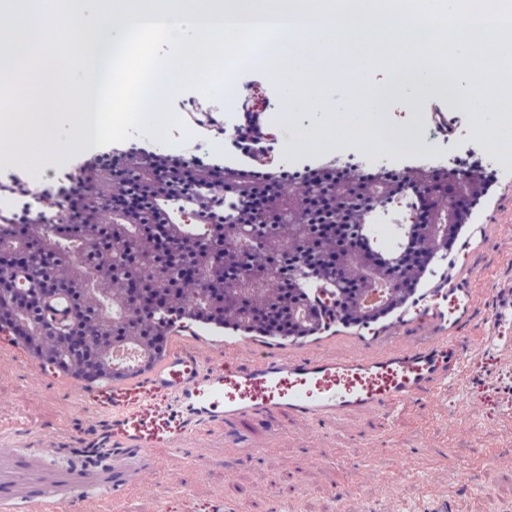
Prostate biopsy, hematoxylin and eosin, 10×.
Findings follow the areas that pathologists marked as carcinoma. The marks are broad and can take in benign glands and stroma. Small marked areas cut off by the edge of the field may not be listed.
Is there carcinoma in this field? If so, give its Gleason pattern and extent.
Yes: adenocarcinoma, Gleason pattern 4.
Pattern 4 in about 45% of the tissue.
Cribriform glands are present.